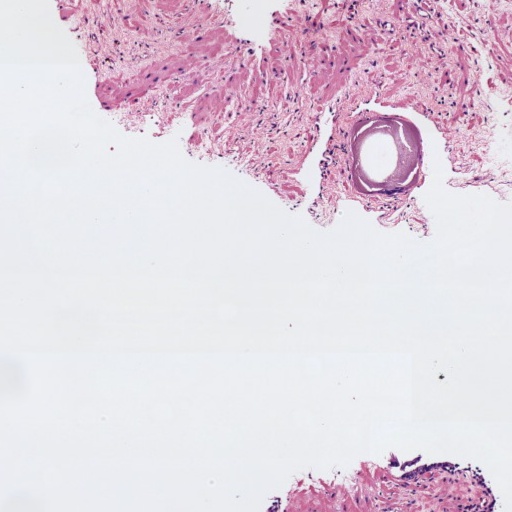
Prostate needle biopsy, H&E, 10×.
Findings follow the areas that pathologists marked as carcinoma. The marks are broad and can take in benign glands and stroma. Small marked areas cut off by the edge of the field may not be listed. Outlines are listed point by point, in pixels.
Benign prostatic tissue; no carcinoma.